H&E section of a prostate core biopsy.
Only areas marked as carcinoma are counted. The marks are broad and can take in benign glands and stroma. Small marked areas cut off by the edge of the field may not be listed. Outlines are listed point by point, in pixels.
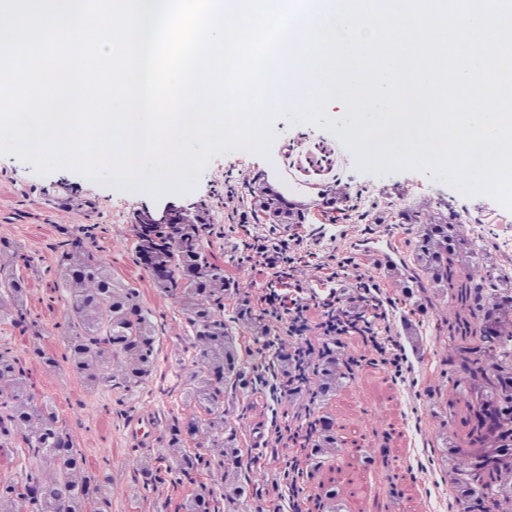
Adenocarcinoma, Gleason pattern 5 in about 80% of the tissue.
Pattern 5:
(510, 328) (457, 292) (466, 266) (439, 284) (385, 230) (0, 248) (0, 511) (511, 511)